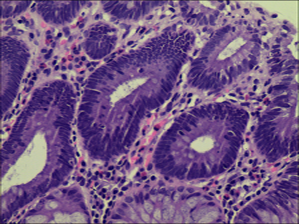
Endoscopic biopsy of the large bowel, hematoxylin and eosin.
Impression: low-grade dysplasia (intraepithelial neoplasia).